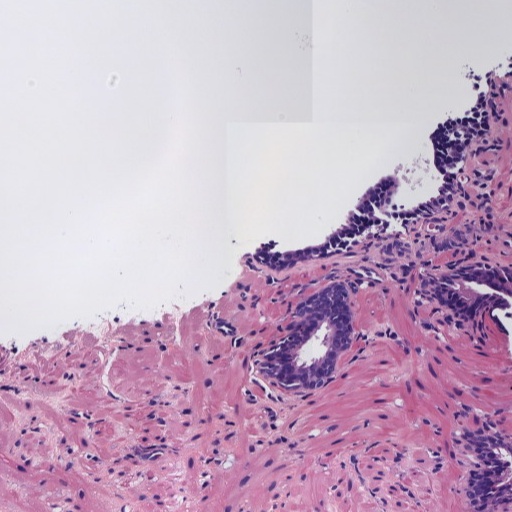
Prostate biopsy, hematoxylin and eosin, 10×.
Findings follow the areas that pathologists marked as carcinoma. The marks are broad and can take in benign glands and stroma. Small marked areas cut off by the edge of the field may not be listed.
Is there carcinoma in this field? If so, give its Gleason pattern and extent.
Benign prostatic tissue; no carcinoma.